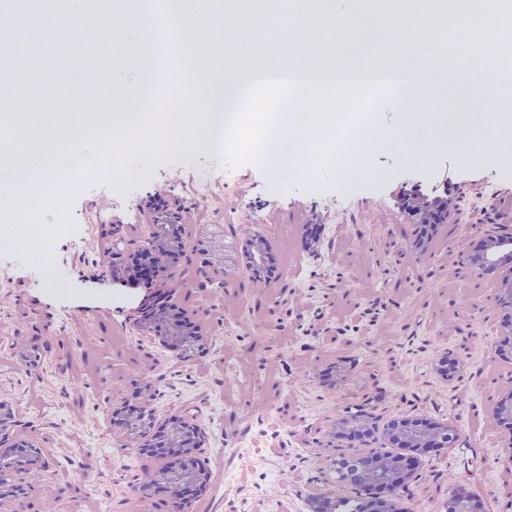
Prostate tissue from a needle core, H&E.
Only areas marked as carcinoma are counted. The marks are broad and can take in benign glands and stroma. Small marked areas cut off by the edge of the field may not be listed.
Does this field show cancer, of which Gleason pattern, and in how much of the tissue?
Yes: prostatic adenocarcinoma, Gleason patterns 4 and 3.
Pattern 4 in about 15% and pattern 3 in about 15% of the tissue.